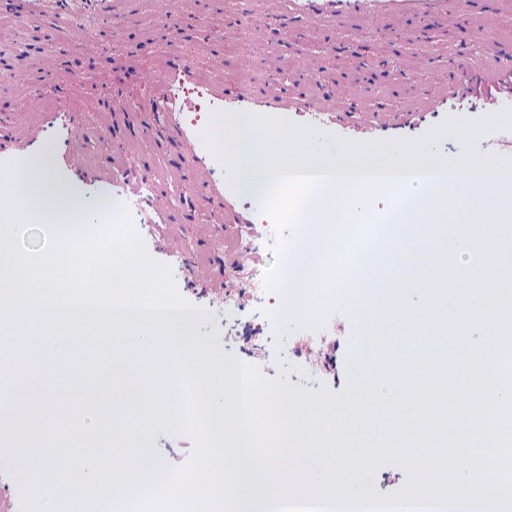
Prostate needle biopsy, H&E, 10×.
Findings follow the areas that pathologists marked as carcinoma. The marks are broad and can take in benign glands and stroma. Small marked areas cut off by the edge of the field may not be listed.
Benign prostatic tissue; no carcinoma.